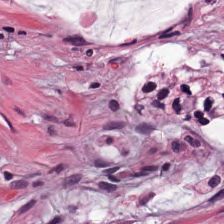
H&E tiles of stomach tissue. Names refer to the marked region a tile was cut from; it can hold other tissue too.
Tissue type: stroma.
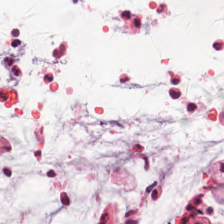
Tissue type: mucin.